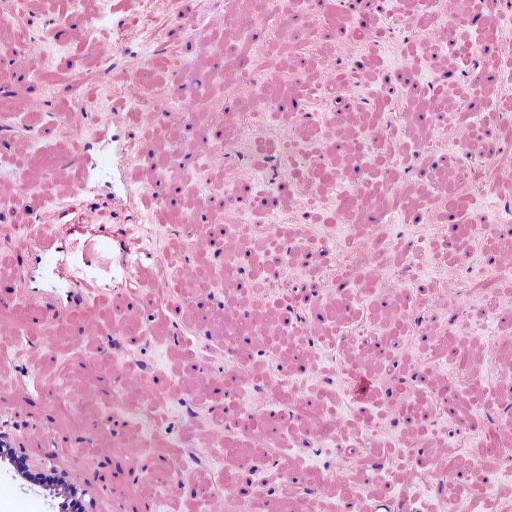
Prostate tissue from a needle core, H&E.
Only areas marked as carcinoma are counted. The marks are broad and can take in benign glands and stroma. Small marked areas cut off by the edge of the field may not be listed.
Benign prostatic tissue; no carcinoma.